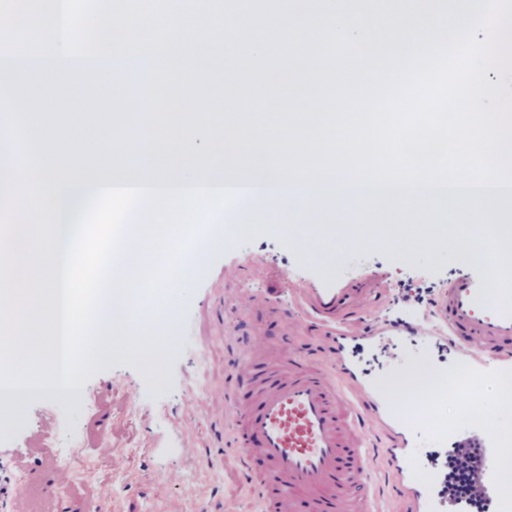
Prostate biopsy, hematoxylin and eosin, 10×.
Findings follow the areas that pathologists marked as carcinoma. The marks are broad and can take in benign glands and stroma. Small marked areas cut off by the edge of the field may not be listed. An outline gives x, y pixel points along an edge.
No carcinoma. Benign prostate.